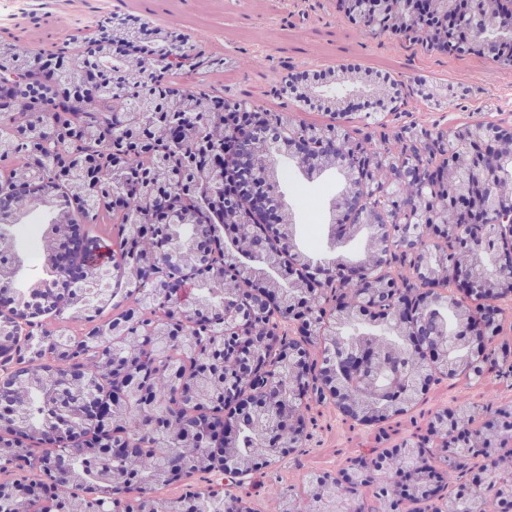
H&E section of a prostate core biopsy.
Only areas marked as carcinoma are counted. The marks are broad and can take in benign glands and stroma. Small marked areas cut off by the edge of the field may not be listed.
Adenocarcinoma, Gleason pattern 4 in nearly all of the tissue.